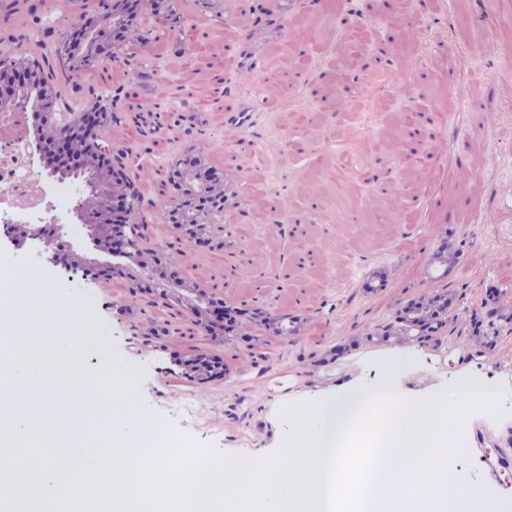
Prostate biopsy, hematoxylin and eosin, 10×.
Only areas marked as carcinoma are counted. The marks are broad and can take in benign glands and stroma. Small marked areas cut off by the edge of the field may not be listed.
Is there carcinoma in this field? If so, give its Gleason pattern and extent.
Yes: adenocarcinoma, Gleason pattern 4.
Pattern 4 in about 40% of the tissue.
Cribriform pattern: absent.